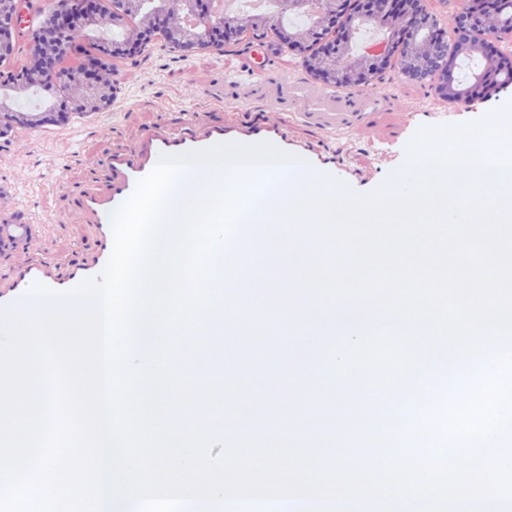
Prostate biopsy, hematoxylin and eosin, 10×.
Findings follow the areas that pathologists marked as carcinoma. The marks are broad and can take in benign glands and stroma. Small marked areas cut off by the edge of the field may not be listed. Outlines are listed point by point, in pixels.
Diagnosis: adenocarcinoma of the prostate
Gleason pattern 4: about 50% of the tissue
Cribriform pattern: absent.
Pattern 4:
0,176 0,251 33,254 36,245 35,225 23,216 13,199 7,198 9,179
0,0 0,152 104,109 119,95 117,60 149,36 180,54 277,35 301,80 350,90 400,55 408,77 435,78 444,100 478,103 511,84 511,42 499,42 511,31 511,0